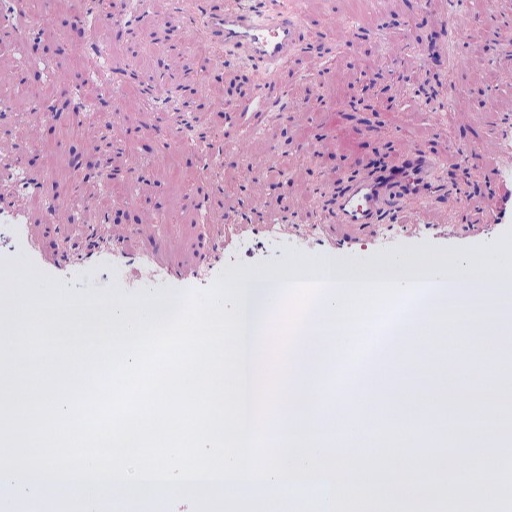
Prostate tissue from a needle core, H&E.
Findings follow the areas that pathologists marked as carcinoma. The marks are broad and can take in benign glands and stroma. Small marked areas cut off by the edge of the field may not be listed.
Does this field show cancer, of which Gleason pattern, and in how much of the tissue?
Benign prostatic tissue; no carcinoma.